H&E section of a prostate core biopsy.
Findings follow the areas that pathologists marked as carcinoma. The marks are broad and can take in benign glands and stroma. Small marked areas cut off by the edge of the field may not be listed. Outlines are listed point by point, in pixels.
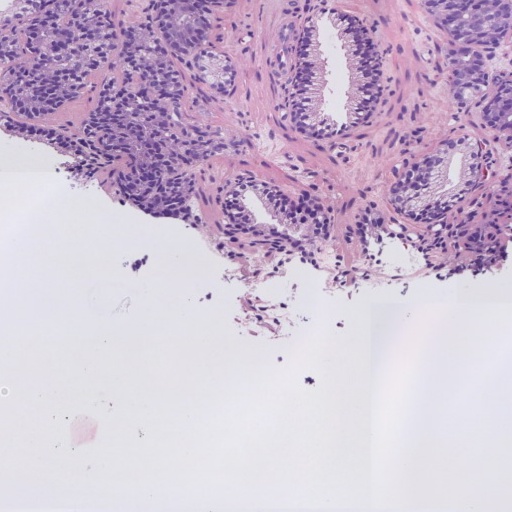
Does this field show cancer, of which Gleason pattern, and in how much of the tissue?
Yes: adenocarcinoma, Gleason patterns 4 and 3.
Pattern 4 in about 70% and pattern 3 in under 5% of the tissue.
Pattern 4:
0,51 1,112 42,137 68,168 138,194 203,244 247,239 321,273 322,282 344,270 326,201 257,159 264,139 255,128 220,118 216,104 239,91 237,55 218,34 231,0 100,0 84,18 56,21
298,0 281,72 281,117 307,157 354,155 372,141 384,114 391,77 387,42 349,0 301,0 300,8
405,0 446,90 446,133 399,172 385,215 410,235 436,235 482,207 493,177 467,238 467,263 492,273 511,257 511,0
Pattern 3:
0,34 21,32 55,12 82,7 89,0 0,0